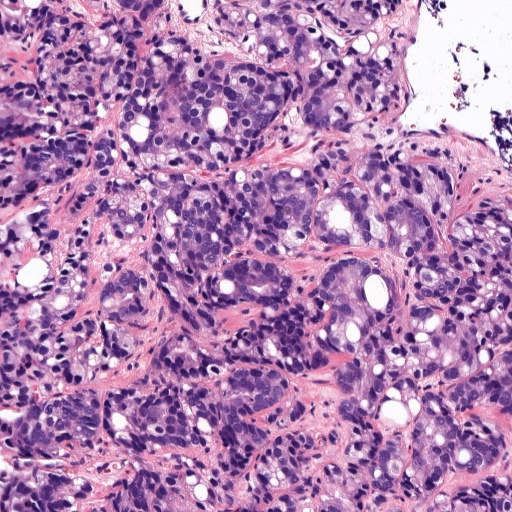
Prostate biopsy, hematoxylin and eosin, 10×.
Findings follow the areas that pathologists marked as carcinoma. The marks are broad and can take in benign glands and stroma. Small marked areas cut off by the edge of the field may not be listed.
Diagnosis: prostatic adenocarcinoma
Gleason pattern 4: about 40% of the tissue